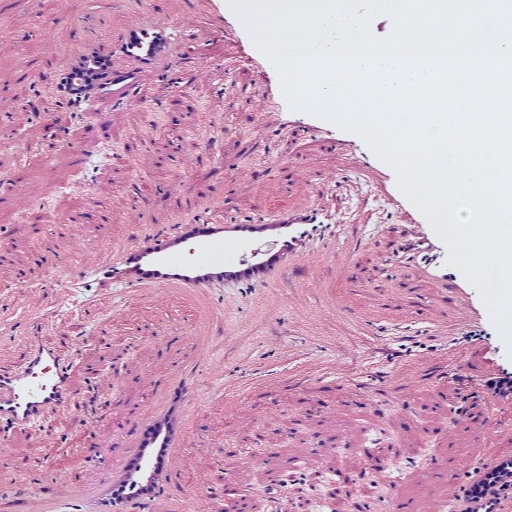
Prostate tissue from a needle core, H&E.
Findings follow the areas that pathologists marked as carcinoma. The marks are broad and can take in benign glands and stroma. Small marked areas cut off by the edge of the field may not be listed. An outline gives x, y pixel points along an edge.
Benign prostatic tissue; no carcinoma.